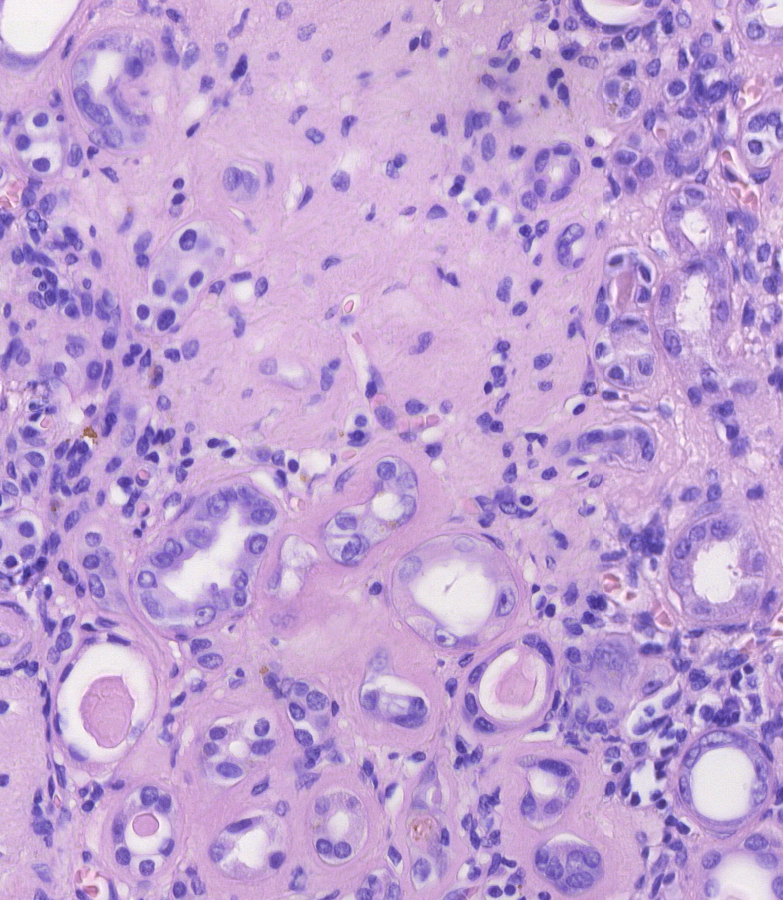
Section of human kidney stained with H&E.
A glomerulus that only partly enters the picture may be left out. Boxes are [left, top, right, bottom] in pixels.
This field holds no glomerulus.